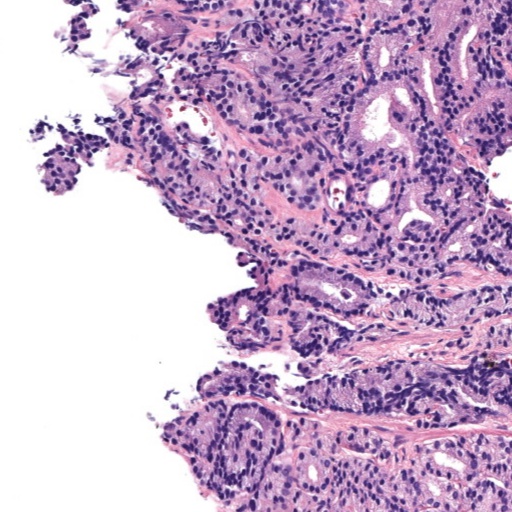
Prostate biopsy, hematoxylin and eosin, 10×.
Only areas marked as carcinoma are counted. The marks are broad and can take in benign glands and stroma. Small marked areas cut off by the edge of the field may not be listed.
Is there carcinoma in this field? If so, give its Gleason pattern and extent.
Yes: adenocarcinoma of the prostate, Gleason pattern 4.
Pattern 4 in about 75% of the tissue.
Cribriform pattern: absent.